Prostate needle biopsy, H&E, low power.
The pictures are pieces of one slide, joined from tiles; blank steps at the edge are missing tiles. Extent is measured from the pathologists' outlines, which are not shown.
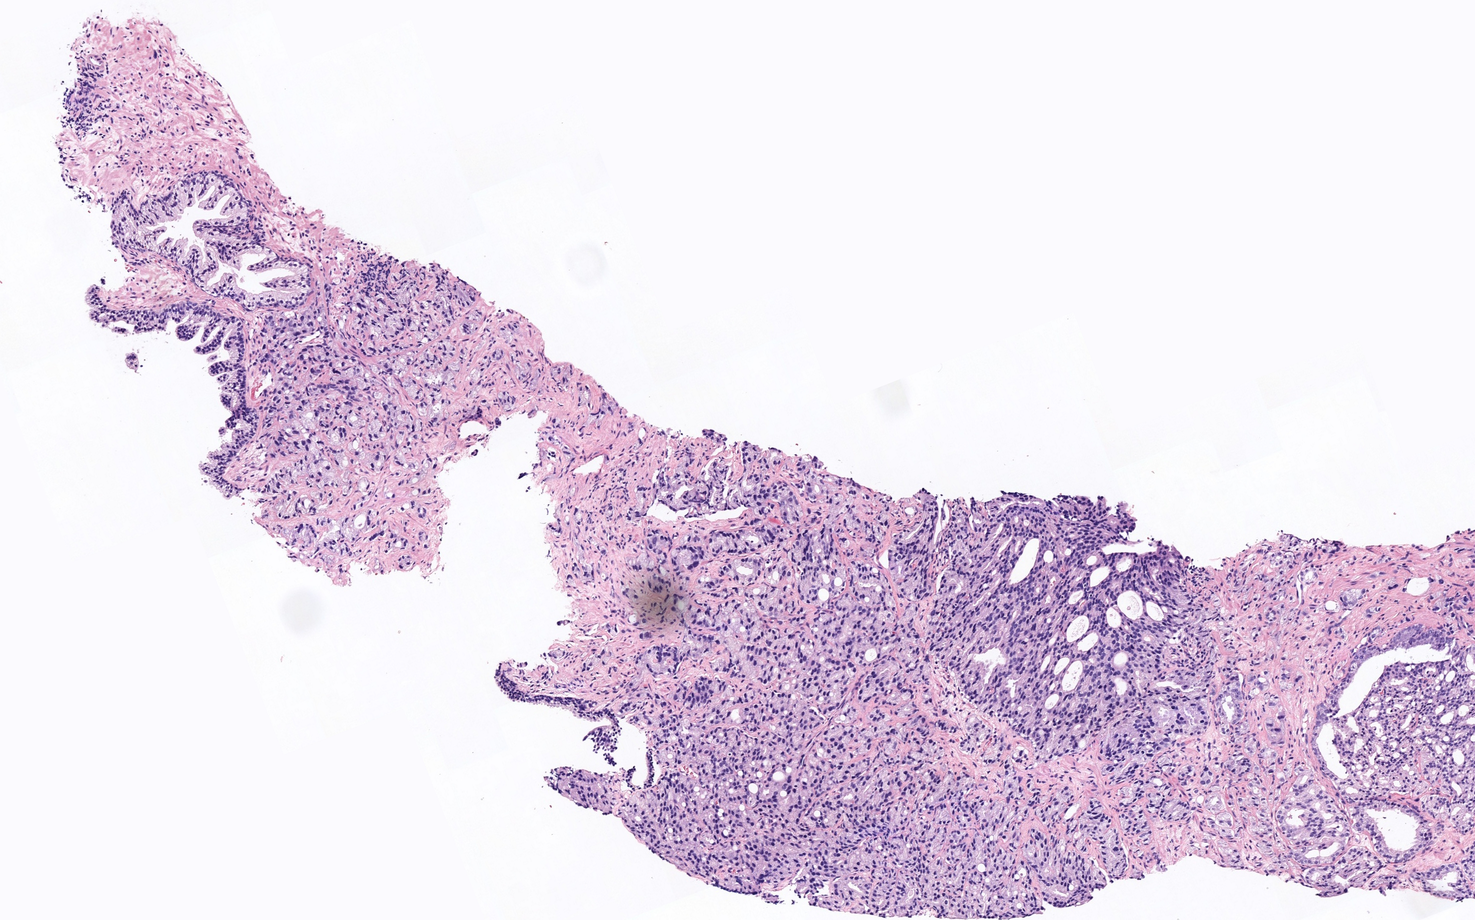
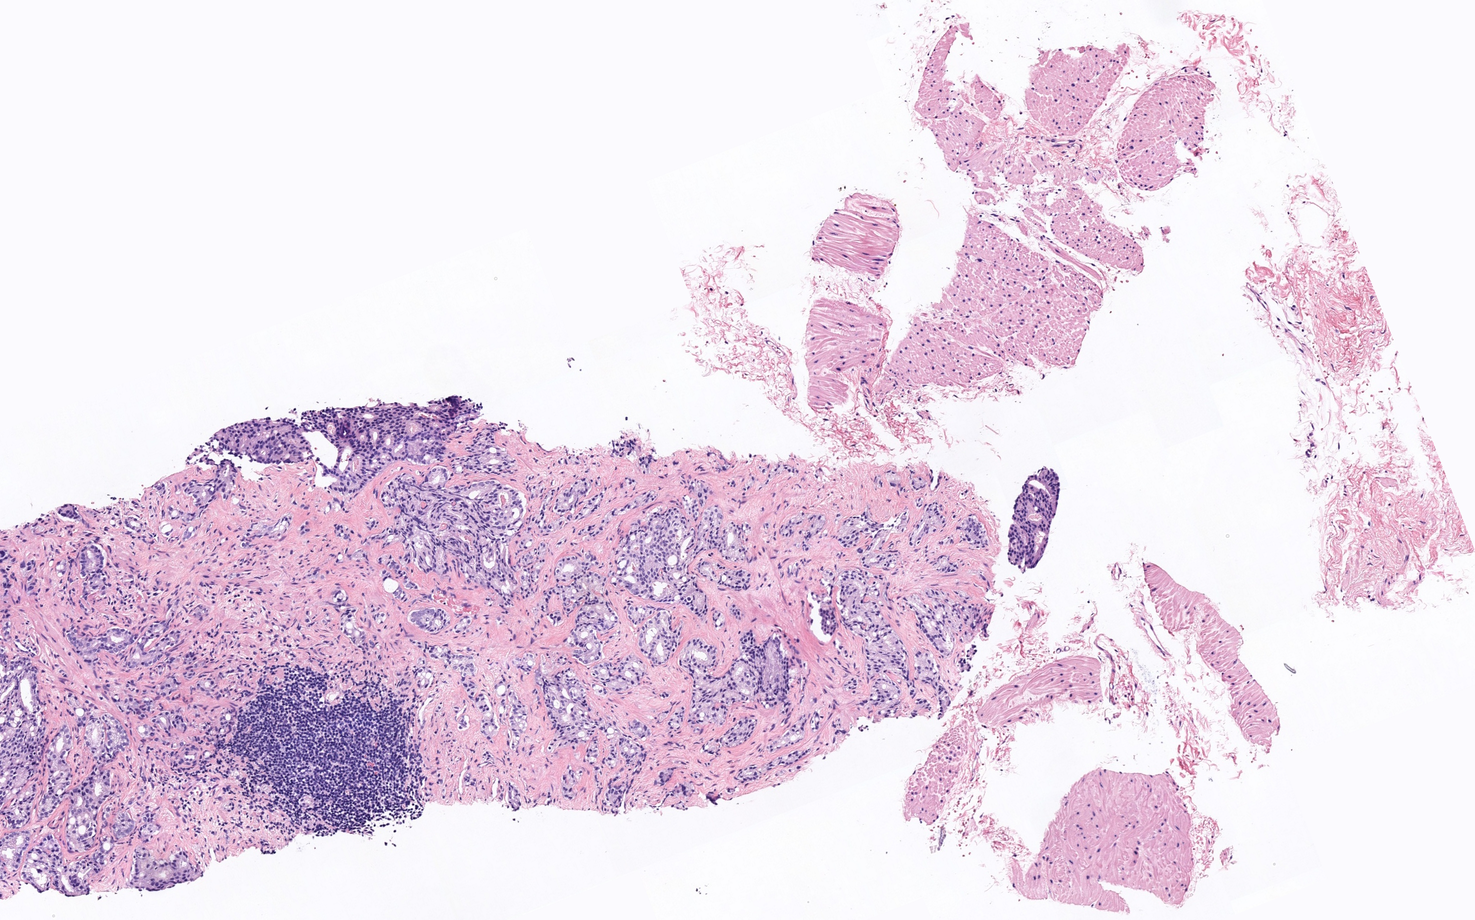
Prostatic adenocarcinoma, Gleason score 4+5=9, grade group 5.
Carcinoma involves about 30% of the tissue.
Cribriform pattern 4 is present.